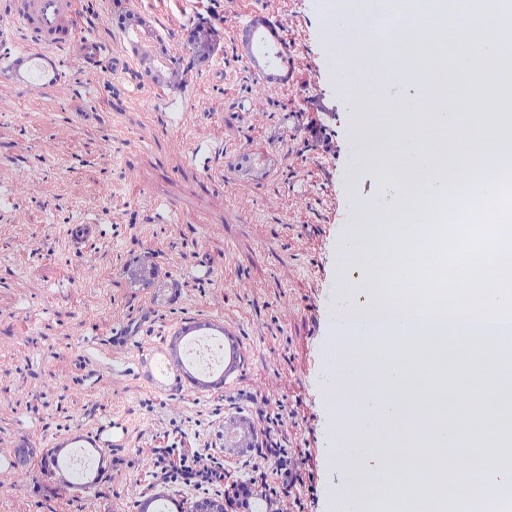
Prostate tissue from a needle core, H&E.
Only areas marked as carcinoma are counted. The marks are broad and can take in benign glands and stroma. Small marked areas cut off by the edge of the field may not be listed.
Adenocarcinoma, Gleason pattern 3 in about 35% of the tissue.